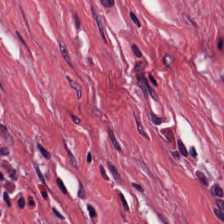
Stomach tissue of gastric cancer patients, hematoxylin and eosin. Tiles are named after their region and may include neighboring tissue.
Stroma.
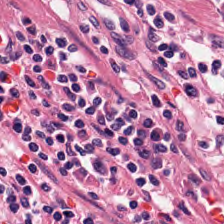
Lymphocyte aggregate.
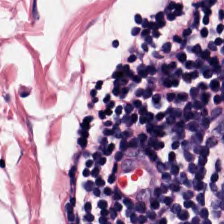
Lymphocyte aggregate.
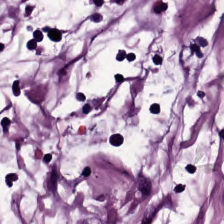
Mucus.
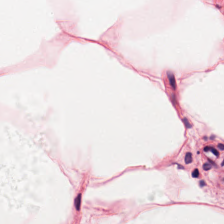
Adipose tissue.
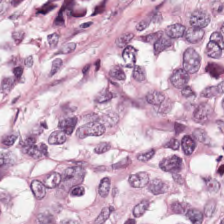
Tumor epithelium.
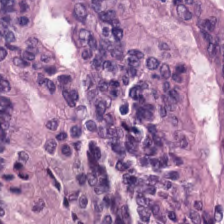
Tumor epithelium.
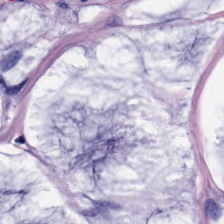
Mucus.